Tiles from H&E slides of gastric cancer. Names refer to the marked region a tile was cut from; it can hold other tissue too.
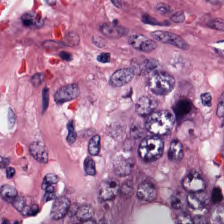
Tissue class: tumor epithelium.
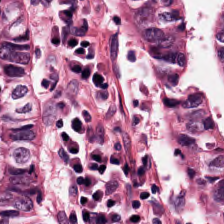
Tissue class: tumor epithelium.